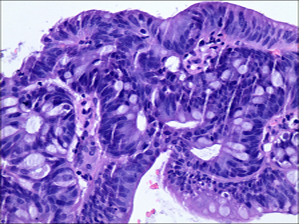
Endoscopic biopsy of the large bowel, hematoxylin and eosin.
The findings are those of high-grade dysplasia (intraepithelial neoplasia).